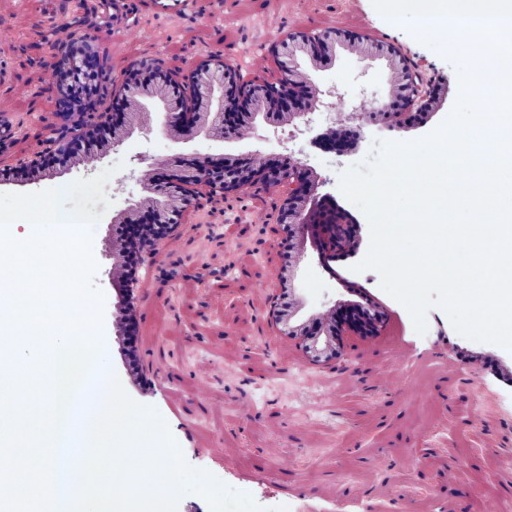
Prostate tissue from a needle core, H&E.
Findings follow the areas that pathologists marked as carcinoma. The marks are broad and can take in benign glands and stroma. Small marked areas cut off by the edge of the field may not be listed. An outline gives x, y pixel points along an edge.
Benign prostatic tissue; no carcinoma.